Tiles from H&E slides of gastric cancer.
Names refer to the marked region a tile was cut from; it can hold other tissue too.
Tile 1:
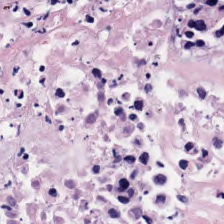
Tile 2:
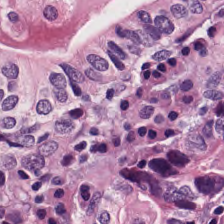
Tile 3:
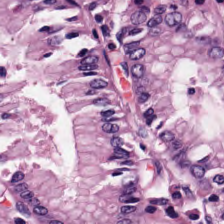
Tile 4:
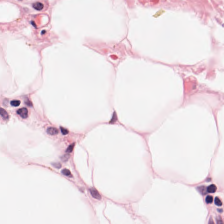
Tile 1: debris.
Tile 2: tumor epithelium.
Tile 3: normal gastric mucosa.
Tile 4: adipose tissue.